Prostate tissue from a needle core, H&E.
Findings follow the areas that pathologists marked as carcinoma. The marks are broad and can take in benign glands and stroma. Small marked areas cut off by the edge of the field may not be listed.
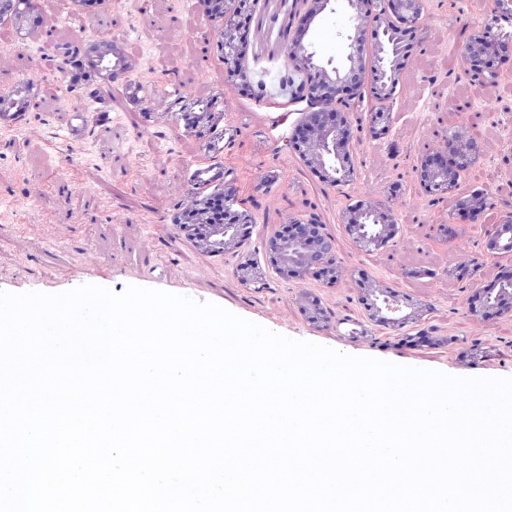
Adenocarcinoma of the prostate, Gleason pattern 3 in about 70% of the tissue.